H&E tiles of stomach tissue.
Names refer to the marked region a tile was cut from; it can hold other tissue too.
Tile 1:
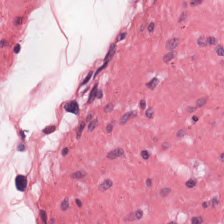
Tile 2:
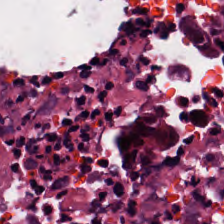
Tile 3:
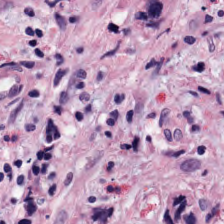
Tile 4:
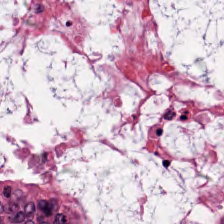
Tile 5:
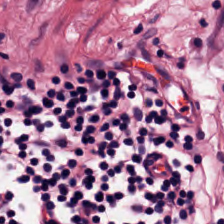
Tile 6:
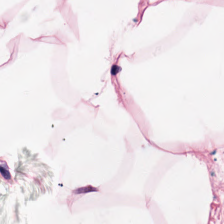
Tile 1: smooth muscle.
Tile 2: debris.
Tile 3: stroma.
Tile 4: mucin.
Tile 5: lymphocyte aggregate.
Tile 6: adipose tissue.